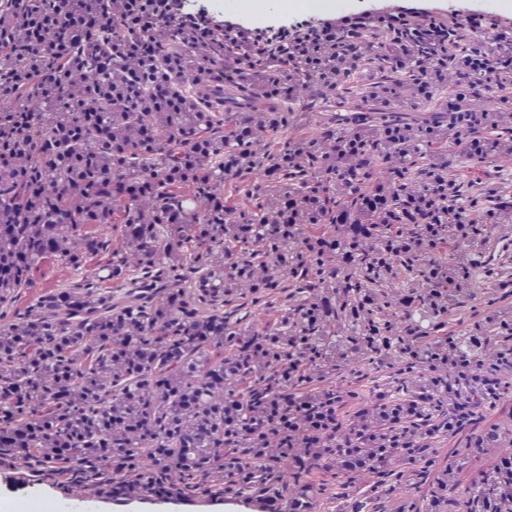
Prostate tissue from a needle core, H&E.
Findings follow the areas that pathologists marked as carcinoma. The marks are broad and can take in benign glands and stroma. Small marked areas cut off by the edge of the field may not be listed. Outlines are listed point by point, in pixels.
Adenocarcinoma, Gleason pattern 5 in nearly all of the tissue.
Pattern 5:
(0, 0) (0, 493) (511, 511) (511, 56) (254, 56) (120, 3)